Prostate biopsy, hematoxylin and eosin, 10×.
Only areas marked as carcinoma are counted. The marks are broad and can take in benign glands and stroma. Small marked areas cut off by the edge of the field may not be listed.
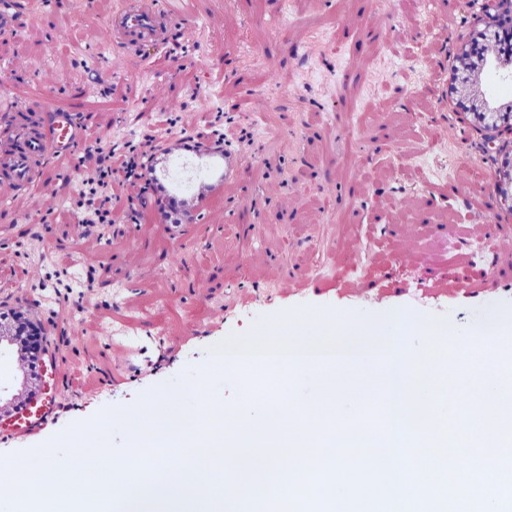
Benign prostatic tissue; no carcinoma.